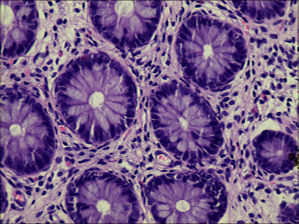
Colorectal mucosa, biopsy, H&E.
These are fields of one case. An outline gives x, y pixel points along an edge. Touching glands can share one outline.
Crypts in the picture above:
33,0 0,0 0,55 13,57 21,53 31,40 36,26
2,85 0,162 23,174 36,172 52,156 52,127 34,98 19,93 16,84 11,88
104,52 77,58 55,87 64,119 91,144 118,134 131,123 134,84
69,191 66,205 74,223 135,223 138,217 137,201 129,186 107,172 86,174
91,0 89,12 93,24 116,47 134,48 148,42 158,21 159,0
224,186 210,175 195,172 182,177 168,173 149,180 146,196 157,223 216,223 226,208
164,83 150,96 153,127 162,144 189,162 214,154 223,138 205,102 175,80
189,17 177,36 178,61 200,86 222,85 242,67 246,51 244,42 226,24 206,17
232,0 238,10 252,18 269,18 275,14 283,14 284,0
254,138 255,148 252,152 254,161 268,172 286,172 298,165 298,146 290,136 265,130
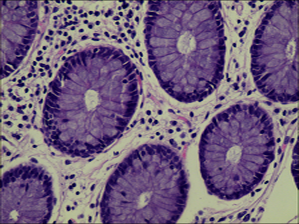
Crypts in the picture above:
36,0 0,0 0,73 14,70 28,48 36,27 33,18
5,172 0,180 0,223 46,223 52,208 48,195 49,178 39,174 35,168 21,165
106,47 69,57 43,109 54,142 82,157 104,148 123,130 137,100 135,74 126,57
175,153 163,146 144,145 126,157 107,182 100,203 103,223 175,223 187,192
149,0 149,64 160,84 182,101 208,95 221,76 224,55 215,0
259,108 250,106 243,110 233,105 216,115 202,133 199,143 202,176 206,186 221,198 238,198 248,192 273,158 272,125 265,115 259,116
279,0 255,31 251,71 267,97 298,100 298,0
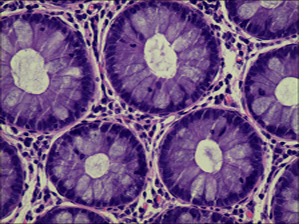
Crypts in the picture above:
39,13 0,20 0,115 32,132 79,117 94,89 75,34
0,139 1,219 7,216 14,208 19,197 21,188 21,168 18,157 10,146
33,223 107,223 107,222 98,214 82,208 66,207 63,209 61,208 51,209 43,216 38,216
56,139 47,166 60,194 85,205 124,204 140,192 147,170 144,150 127,128 90,123
144,0 115,17 104,47 107,73 128,104 142,111 176,111 211,83 219,64 217,42 188,7
152,223 232,223 232,219 230,217 211,211 186,207 182,208 177,206 170,210 165,211 163,214 157,216
198,109 183,116 166,136 160,175 184,200 229,205 244,197 262,173 261,141 233,111
226,0 230,16 252,36 272,39 298,32 298,0
289,44 259,58 244,87 256,121 278,136 298,141 298,45
298,160 276,183 275,223 298,223
Findings: benign colorectal glands without dysplasia.